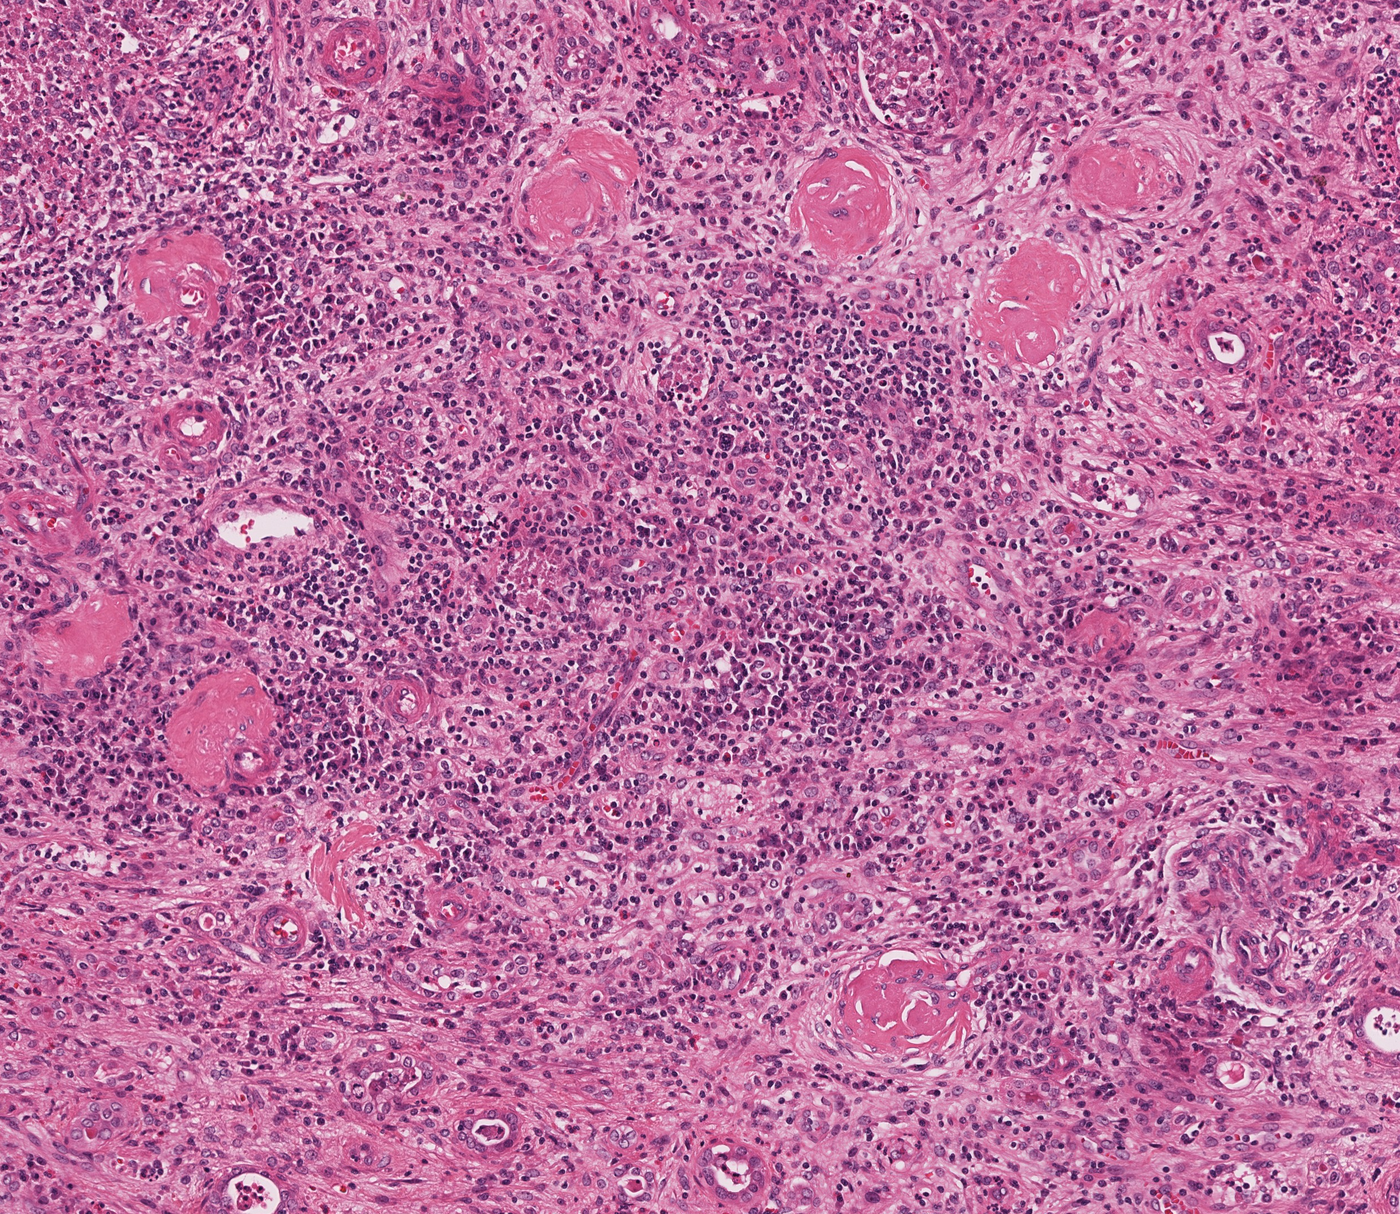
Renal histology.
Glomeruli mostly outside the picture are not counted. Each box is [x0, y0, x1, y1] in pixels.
Sclerotic glomerulus: [25, 589, 141, 681]
Sclerotic glomerulus: [114, 218, 239, 340]
Sclerotic glomerulus: [161, 655, 290, 805]
Sclerotic glomerulus: [521, 116, 644, 250]
Sclerotic glomerulus: [786, 140, 903, 268]
Sclerotic glomerulus: [830, 948, 983, 1070]
Non-sclerosed glomerulus: [848, 0, 961, 139] (cut by the edge)
Sclerotic glomerulus: [961, 238, 1096, 376]
Sclerotic glomerulus: [1067, 131, 1189, 230]
9 glomeruli: 1 non-sclerosed and 8 sclerotic, so 89% are sclerotic.